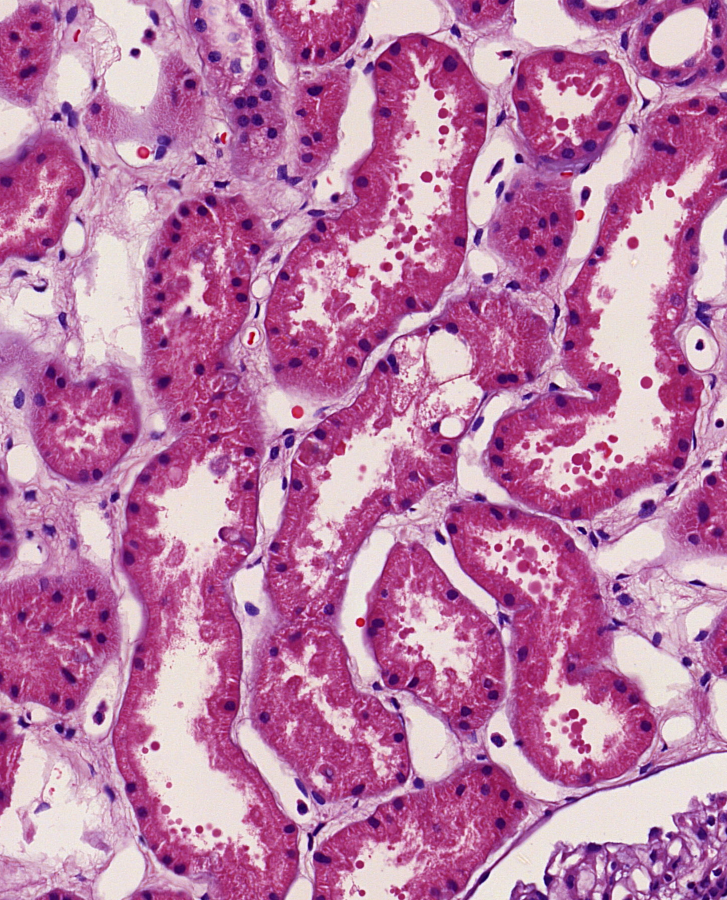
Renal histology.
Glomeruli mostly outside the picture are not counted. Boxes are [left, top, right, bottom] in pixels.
No whole glomerulus in this field.